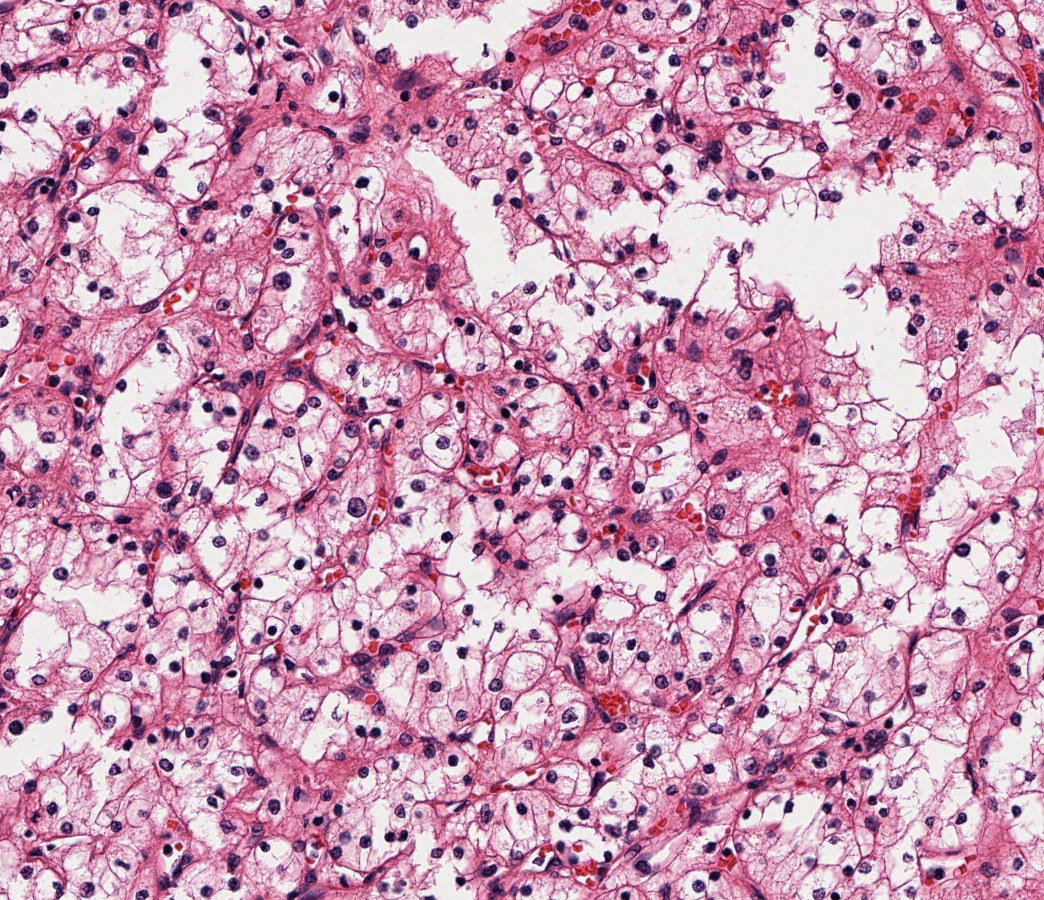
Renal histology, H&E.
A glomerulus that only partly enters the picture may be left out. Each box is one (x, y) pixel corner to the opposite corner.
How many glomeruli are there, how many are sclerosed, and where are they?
This field holds no glomerulus.